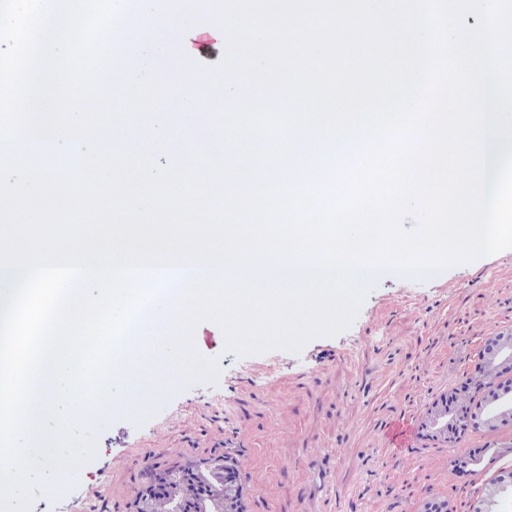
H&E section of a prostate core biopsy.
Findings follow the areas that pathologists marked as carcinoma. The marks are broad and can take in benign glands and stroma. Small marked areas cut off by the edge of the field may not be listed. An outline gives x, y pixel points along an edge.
Prostatic adenocarcinoma, Gleason pattern 4 in about 30% of the tissue.
No cribriform glands.
Pattern 4:
(248, 432) (231, 427) (195, 444) (162, 446) (130, 477) (129, 511) (256, 511) (259, 460)
(511, 473) (502, 474) (490, 480) (466, 500) (455, 497) (441, 488) (430, 490) (420, 496) (410, 506) (409, 511) (497, 511) (499, 496) (511, 494)
(511, 320) (481, 339) (417, 415) (413, 453) (432, 465) (448, 460) (456, 486) (472, 486) (511, 465)